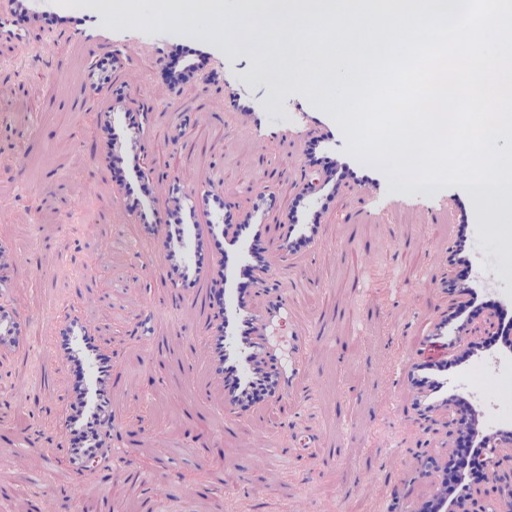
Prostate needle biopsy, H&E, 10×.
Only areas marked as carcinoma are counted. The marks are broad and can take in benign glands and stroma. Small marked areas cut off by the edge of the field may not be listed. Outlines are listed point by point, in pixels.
No carcinoma. Benign prostate.